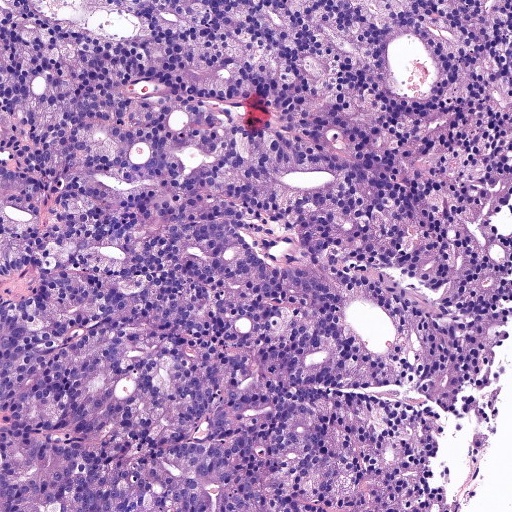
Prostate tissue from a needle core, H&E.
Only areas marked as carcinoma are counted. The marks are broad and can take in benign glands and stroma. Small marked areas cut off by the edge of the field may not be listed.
Adenocarcinoma, Gleason pattern 4 in nearly all of the tissue.
Cribriform glands are present.